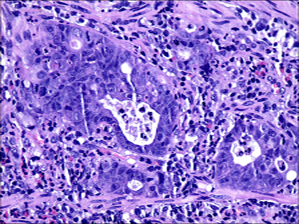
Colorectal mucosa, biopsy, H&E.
Diagnosis: adenocarcinoma.